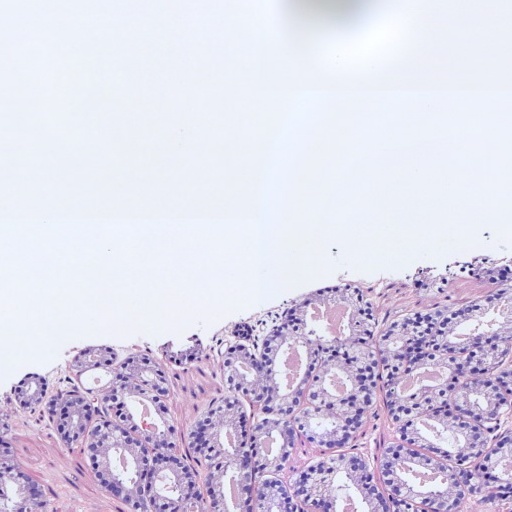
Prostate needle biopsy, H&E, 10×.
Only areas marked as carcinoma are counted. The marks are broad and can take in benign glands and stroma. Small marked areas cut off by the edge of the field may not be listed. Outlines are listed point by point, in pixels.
Adenocarcinoma, Gleason pattern 3 in nearly all of the tissue.
Pattern 3:
511,276 72,348 0,388 0,511 511,511